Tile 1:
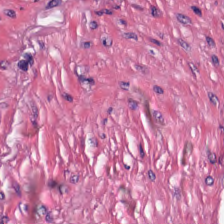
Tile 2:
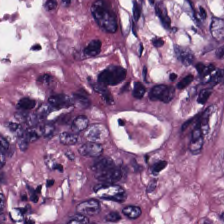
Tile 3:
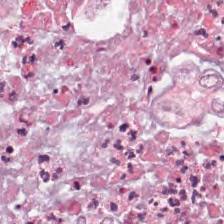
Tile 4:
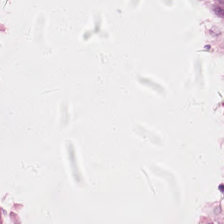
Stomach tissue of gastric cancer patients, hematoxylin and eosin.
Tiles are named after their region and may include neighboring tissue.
Tile 1: smooth muscle.
Tile 2: tumor epithelium.
Tile 3: debris.
Tile 4: mucin.